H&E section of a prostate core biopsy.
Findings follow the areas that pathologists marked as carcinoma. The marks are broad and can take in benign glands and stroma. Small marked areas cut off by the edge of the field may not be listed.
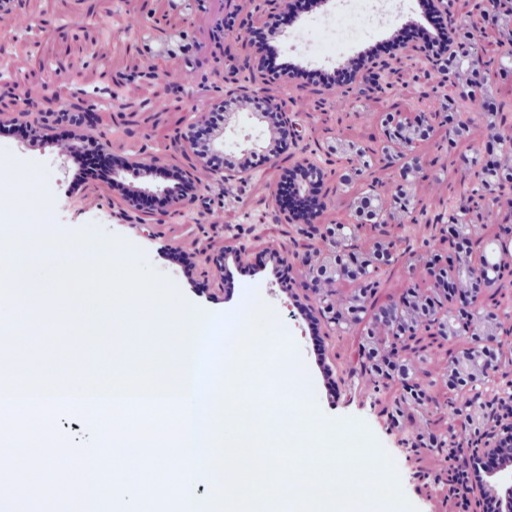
Prostatic adenocarcinoma, Gleason pattern 4 in about 25% and pattern 5 in about 10% of the tissue.
Cribriform pattern: absent.